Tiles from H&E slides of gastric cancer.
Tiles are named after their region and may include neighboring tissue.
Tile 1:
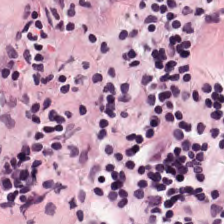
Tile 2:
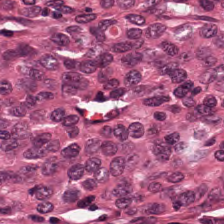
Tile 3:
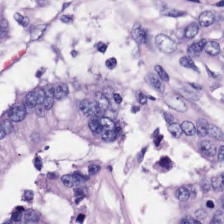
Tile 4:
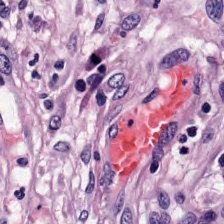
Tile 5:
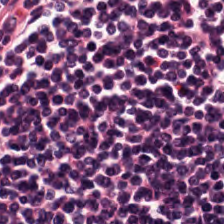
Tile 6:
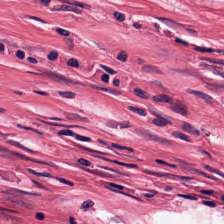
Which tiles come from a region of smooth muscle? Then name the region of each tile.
Tile 6.
Tile 1: lymphocyte aggregate.
Tile 2: tumor epithelium.
Tile 3: tumor epithelium.
Tile 4: stroma.
Tile 5: lymphocyte aggregate.
Tile 6: smooth muscle.